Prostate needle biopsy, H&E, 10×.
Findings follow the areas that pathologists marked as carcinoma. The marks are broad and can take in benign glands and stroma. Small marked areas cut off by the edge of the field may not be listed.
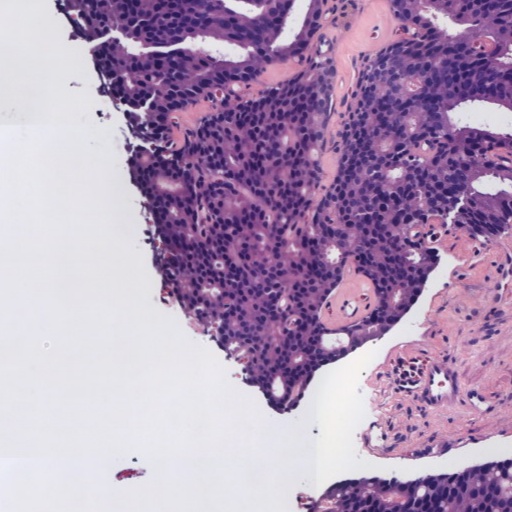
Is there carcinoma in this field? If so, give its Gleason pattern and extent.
Yes: prostatic adenocarcinoma, Gleason pattern 4.
Pattern 4 in about 75% of the tissue.
There is a cribriform component.